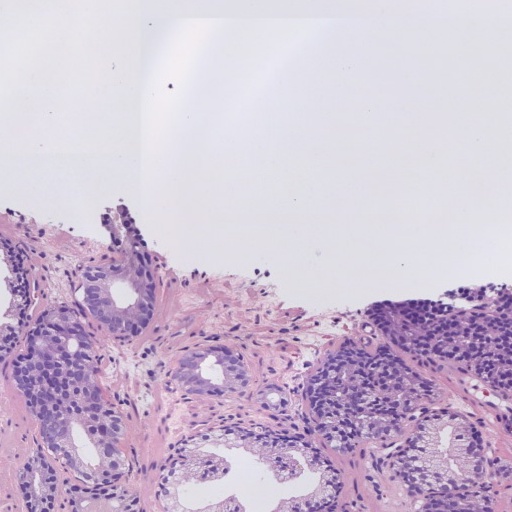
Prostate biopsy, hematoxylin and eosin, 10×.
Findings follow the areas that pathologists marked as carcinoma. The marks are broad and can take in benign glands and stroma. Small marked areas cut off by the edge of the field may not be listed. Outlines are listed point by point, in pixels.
Prostatic adenocarcinoma, Gleason pattern 3 in about 45% and pattern 4 in about 30% of the tissue.
Pattern 3:
0,215 0,380 7,383 33,439 20,469 20,495 28,511 248,511 234,491 203,504 182,502 183,486 224,480 234,469 234,453 252,457 279,486 310,480 308,490 281,495 267,511 345,511 351,498 347,471 302,437 306,398 300,383 251,369 227,326 207,326 191,336 172,364 159,407 204,407 207,416 184,426 161,452 163,468 150,495 131,500 129,439 136,407 114,407 98,389 96,368 114,345 139,345 153,332 157,317 151,286 165,269 157,264 153,246 138,239 129,216 108,209 96,216 94,234 104,243 104,253 92,275 38,315 43,293 13,224
Pattern 4:
511,286 477,305 376,297 381,339 343,342 327,358 316,436 356,476 356,511 489,511 511,470